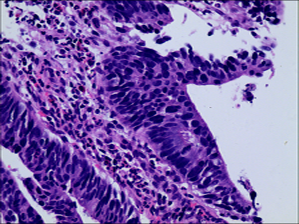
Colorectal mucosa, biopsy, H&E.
Impression: adenocarcinoma.